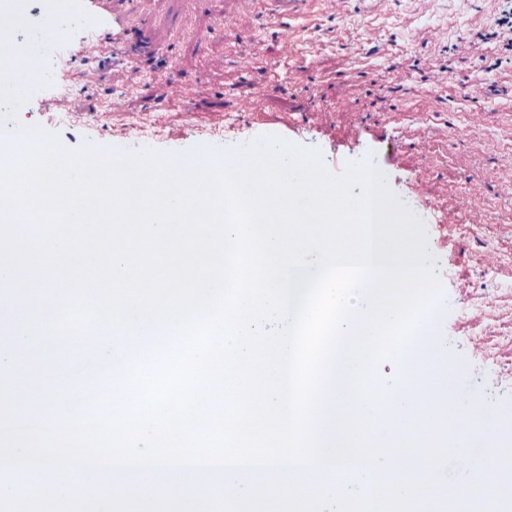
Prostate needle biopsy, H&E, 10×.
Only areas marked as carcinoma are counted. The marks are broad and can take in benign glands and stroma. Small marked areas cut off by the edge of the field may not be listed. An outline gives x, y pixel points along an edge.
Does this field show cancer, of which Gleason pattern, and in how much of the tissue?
Yes: prostatic adenocarcinoma, Gleason pattern 4.
Pattern 4 in under 5% of the tissue.
Cribriform pattern: absent.
Pattern 4:
107,0 107,10 121,11 121,24 162,24 162,11 176,10 176,0 111,0 110,8